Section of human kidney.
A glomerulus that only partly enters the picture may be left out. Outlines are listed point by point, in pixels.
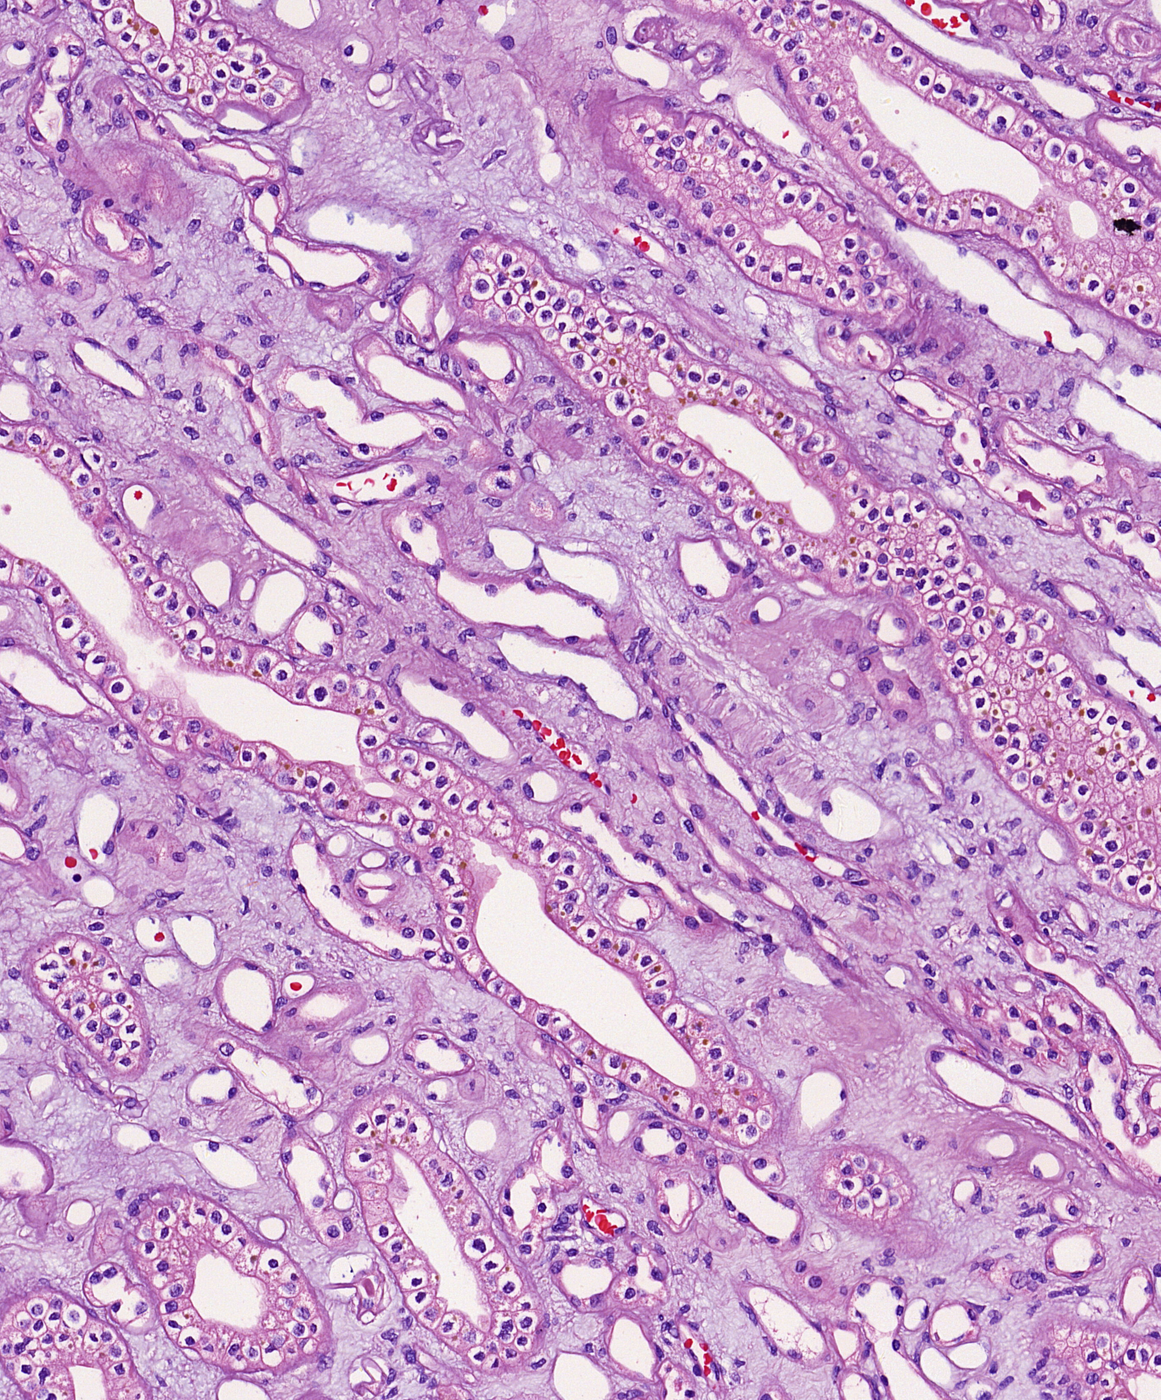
This field holds no glomerulus.